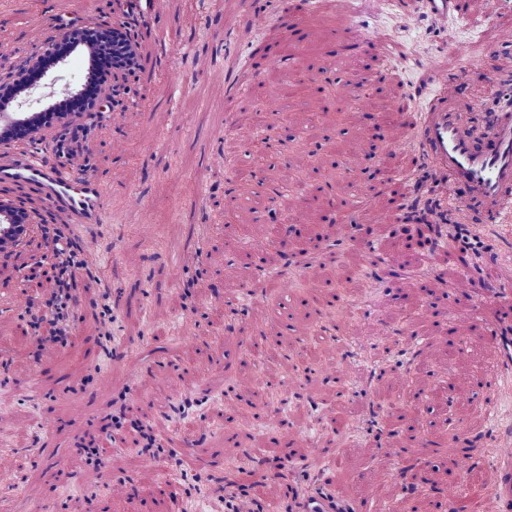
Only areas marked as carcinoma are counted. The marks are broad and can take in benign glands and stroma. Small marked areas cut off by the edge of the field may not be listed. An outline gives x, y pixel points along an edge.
Prostate tissue from a needle core, H&E.
Benign prostatic tissue; no carcinoma.